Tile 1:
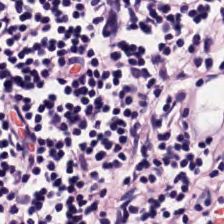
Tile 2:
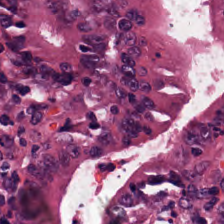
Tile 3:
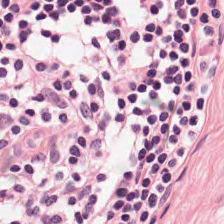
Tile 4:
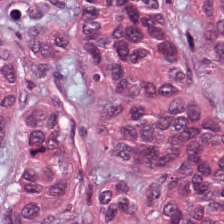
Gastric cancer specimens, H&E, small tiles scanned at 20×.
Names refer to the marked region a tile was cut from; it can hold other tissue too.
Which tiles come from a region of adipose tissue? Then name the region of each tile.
None of them.
Tile 1: lymphocyte aggregate.
Tile 2: tumor epithelium.
Tile 3: lymphocyte aggregate.
Tile 4: tumor epithelium.